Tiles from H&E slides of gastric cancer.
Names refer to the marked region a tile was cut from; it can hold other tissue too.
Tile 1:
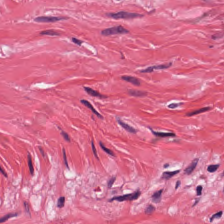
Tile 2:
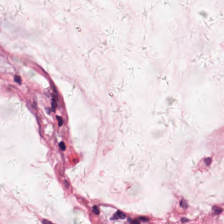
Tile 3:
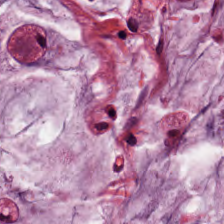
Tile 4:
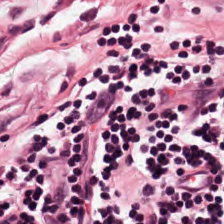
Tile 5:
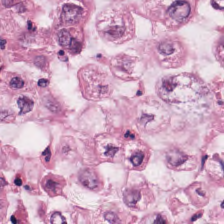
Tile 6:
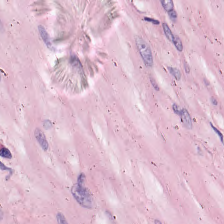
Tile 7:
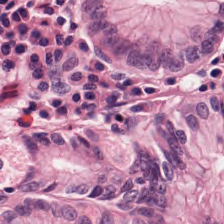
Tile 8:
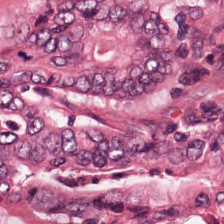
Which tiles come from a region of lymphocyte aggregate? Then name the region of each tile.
Tile 4.
Tile 1: muscle.
Tile 2: mucus.
Tile 3: mucus.
Tile 4: lymphocyte aggregate.
Tile 5: tumor epithelium.
Tile 6: muscle.
Tile 7: normal mucosa.
Tile 8: tumor epithelium.